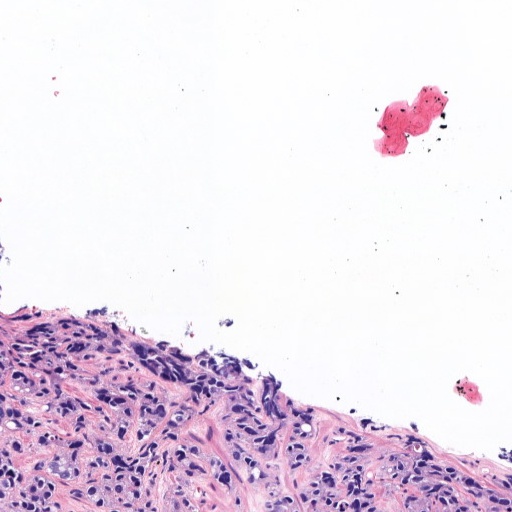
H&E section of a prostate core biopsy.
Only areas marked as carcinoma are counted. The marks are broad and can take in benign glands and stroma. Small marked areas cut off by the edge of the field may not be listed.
Prostatic adenocarcinoma, Gleason pattern 5 in about 75% of the tissue.